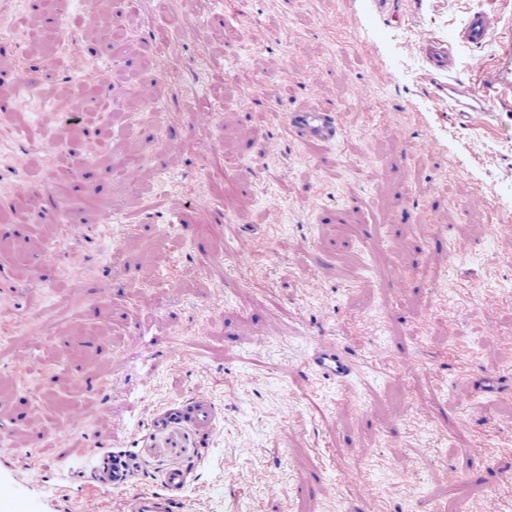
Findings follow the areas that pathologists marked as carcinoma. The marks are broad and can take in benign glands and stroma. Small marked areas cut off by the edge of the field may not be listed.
Prostate tissue from a needle core, H&E.
Benign prostatic tissue; no carcinoma.